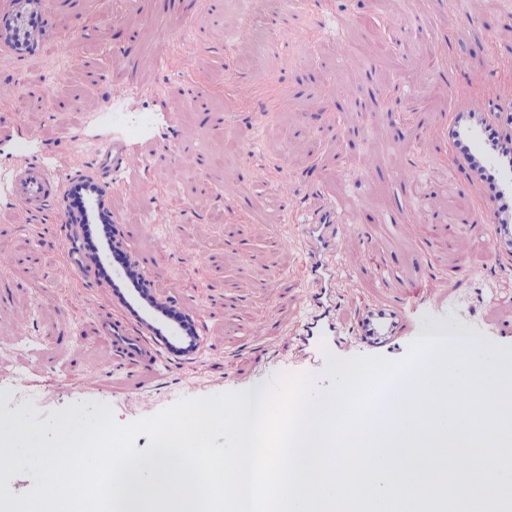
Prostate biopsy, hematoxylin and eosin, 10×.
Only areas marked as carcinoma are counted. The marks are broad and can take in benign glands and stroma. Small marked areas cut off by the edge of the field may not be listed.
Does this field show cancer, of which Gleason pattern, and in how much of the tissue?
No carcinoma. Benign prostate.